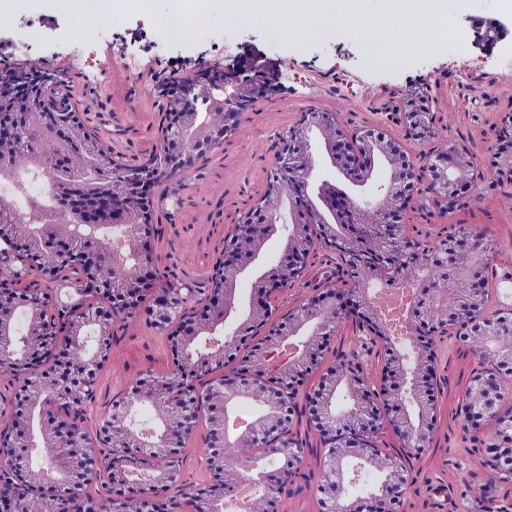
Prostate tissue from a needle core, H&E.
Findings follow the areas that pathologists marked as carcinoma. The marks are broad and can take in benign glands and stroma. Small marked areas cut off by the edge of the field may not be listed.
Prostatic adenocarcinoma, Gleason pattern 4 in about 85% of the tissue.
No cribriform glands.